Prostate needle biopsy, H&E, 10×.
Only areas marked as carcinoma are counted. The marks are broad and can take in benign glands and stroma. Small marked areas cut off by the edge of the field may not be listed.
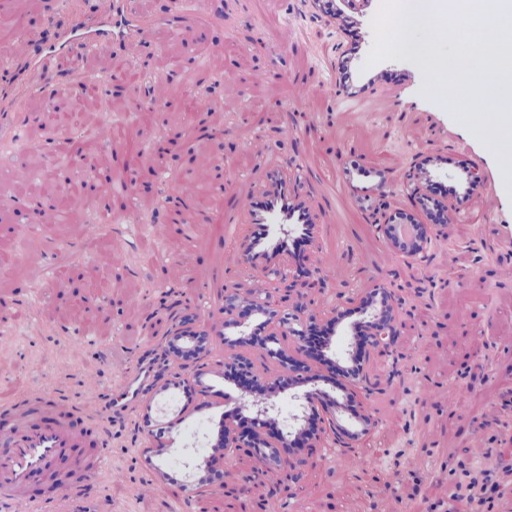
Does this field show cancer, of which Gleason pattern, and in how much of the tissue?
Benign prostatic tissue; no carcinoma.